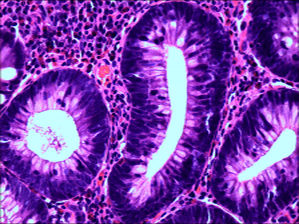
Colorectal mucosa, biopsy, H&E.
Impression: low-grade dysplasia (intraepithelial neoplasia).